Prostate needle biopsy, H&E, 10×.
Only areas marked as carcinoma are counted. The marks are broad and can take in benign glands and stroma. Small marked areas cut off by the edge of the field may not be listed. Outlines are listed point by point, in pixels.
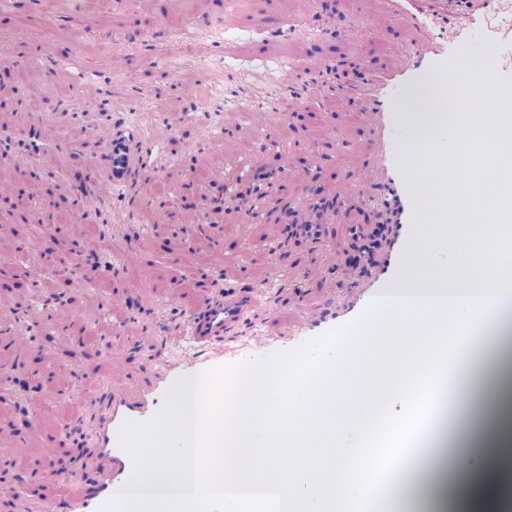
No carcinoma. Benign prostate.